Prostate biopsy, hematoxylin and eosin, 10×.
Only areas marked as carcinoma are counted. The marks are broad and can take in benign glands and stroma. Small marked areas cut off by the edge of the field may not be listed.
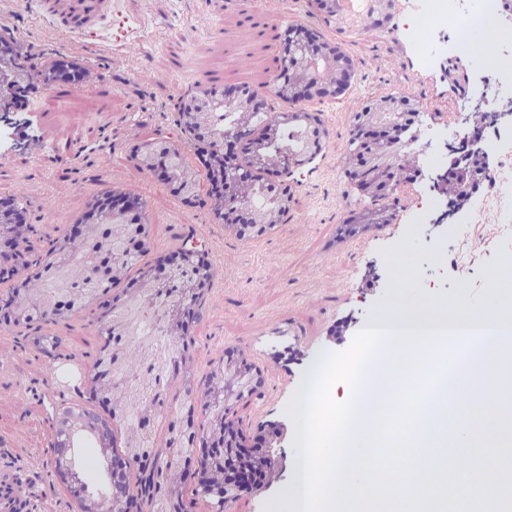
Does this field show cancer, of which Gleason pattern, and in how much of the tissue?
Yes: adenocarcinoma, Gleason pattern 3.
Pattern 3 in about 60% of the tissue.